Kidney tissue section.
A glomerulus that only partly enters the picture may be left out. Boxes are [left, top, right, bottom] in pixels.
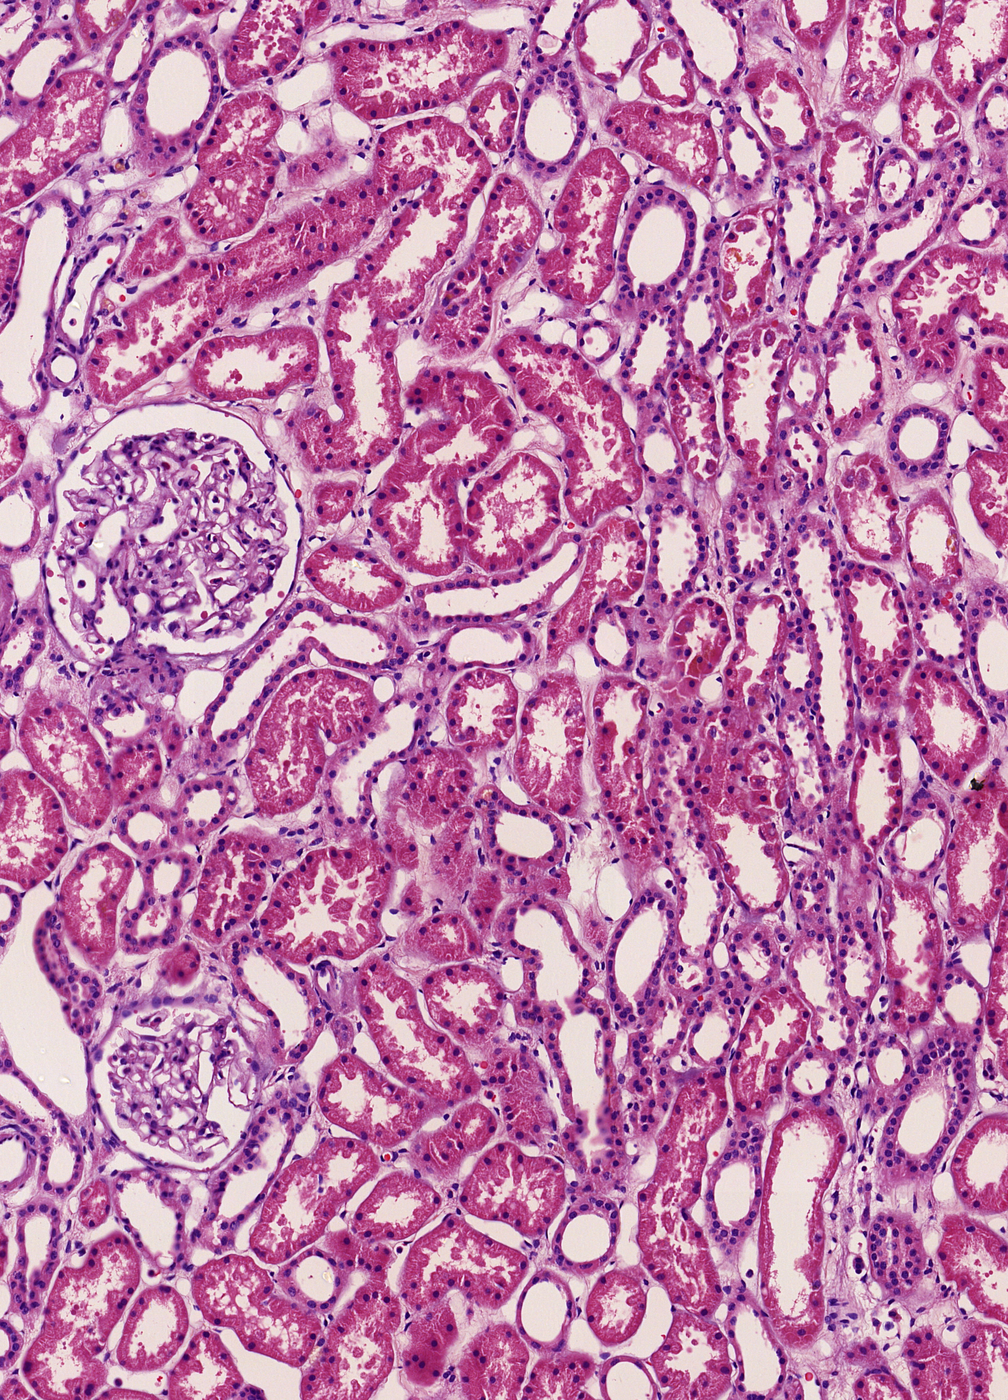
2 glomeruli, none sclerosed.
Normal:
- [33, 391, 333, 666]
- [94, 996, 267, 1171]